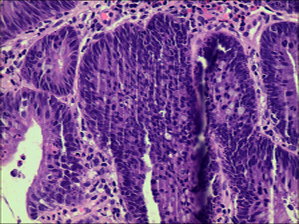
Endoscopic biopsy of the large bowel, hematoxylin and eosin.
The findings are those of high-grade dysplasia (intraepithelial neoplasia).